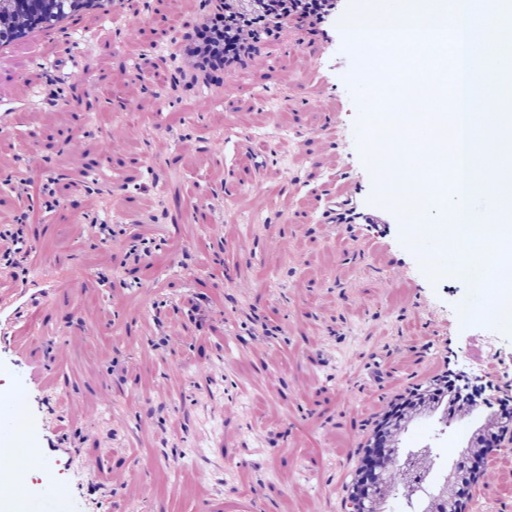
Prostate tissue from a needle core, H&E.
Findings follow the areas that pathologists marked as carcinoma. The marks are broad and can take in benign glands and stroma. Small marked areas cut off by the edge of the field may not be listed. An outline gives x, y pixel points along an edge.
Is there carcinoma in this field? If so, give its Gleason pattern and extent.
Benign prostatic tissue; no carcinoma.